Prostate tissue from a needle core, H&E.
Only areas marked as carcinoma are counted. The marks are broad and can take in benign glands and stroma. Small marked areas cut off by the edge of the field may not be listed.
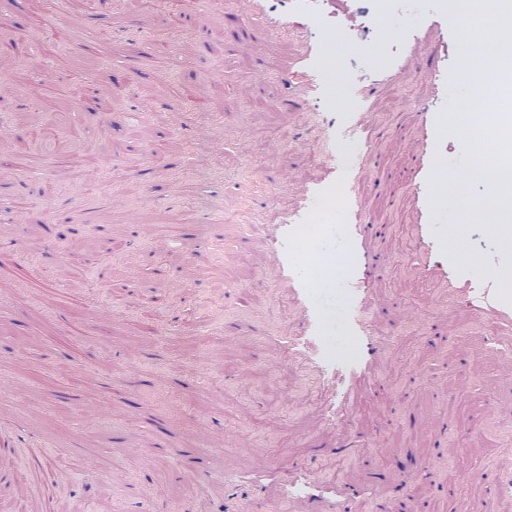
No carcinoma. Benign prostate.